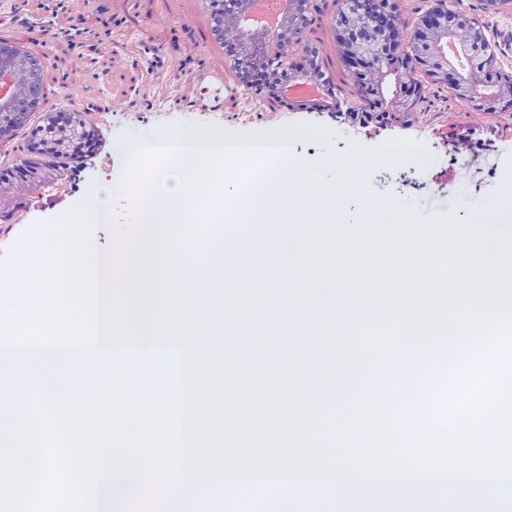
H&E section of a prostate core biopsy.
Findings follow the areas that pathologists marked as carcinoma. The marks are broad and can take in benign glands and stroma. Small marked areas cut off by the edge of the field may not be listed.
Adenocarcinoma, Gleason pattern 3 in about 55% of the tissue.